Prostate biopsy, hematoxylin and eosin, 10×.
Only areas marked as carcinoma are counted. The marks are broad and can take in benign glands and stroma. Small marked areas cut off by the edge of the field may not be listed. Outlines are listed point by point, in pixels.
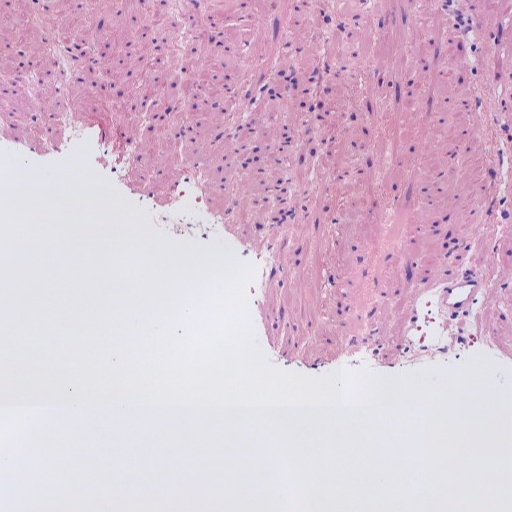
Benign prostatic tissue; no carcinoma.